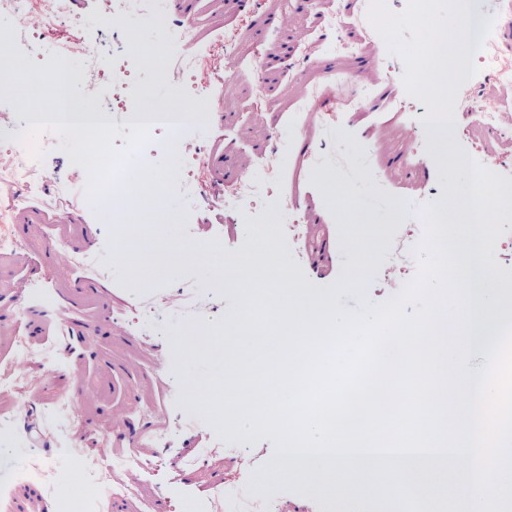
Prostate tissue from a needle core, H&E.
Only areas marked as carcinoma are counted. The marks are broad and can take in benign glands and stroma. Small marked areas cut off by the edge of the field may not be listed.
No carcinoma. Benign prostate.